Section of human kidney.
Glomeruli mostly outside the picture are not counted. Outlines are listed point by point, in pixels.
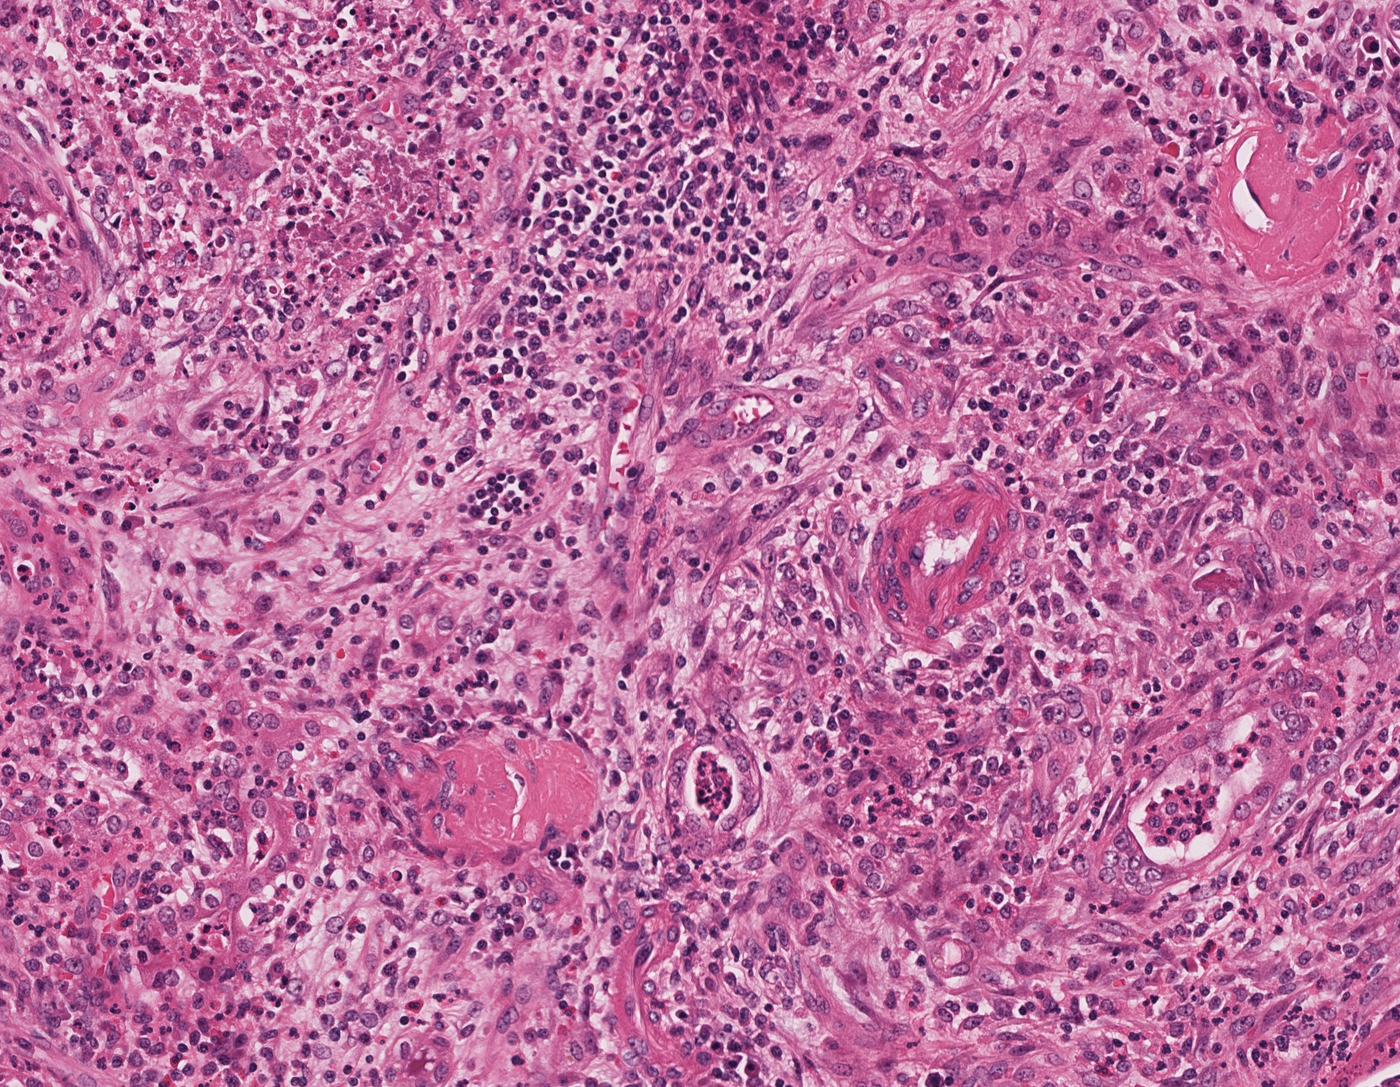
Sclerosed glomerulus: (599, 753) (540, 719) (481, 730) (420, 765) (422, 834) (479, 873) (546, 860) (606, 821)
Normal glomerulus: (1256, 713) (1242, 710) (1172, 751) (1126, 810) (1158, 867) (1190, 869) (1215, 855) (1256, 800) (1272, 757) (1272, 741)
Sclerosed glomerulus: (1247, 128) (1201, 179) (1227, 244) (1271, 296) (1337, 274) (1384, 225) (1381, 155) (1318, 133)
3 glomeruli: 1 normal and 2 sclerosed.